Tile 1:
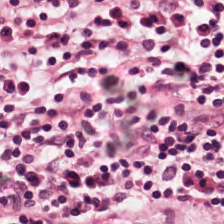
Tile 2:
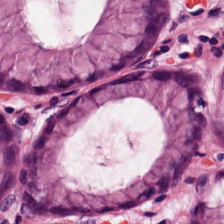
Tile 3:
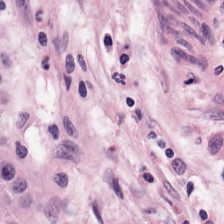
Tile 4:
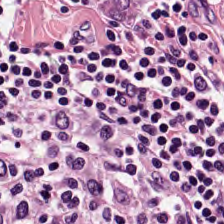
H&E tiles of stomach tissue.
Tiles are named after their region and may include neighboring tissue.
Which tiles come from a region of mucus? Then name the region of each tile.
None of them.
Tile 1: lymphocyte aggregate.
Tile 2: normal mucosa.
Tile 3: stroma.
Tile 4: lymphocyte aggregate.